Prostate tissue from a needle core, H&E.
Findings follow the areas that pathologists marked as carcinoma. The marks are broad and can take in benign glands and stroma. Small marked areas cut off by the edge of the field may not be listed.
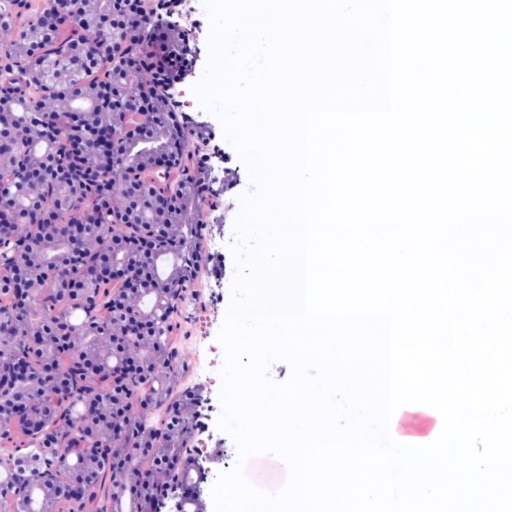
Adenocarcinoma, Gleason pattern 4 in about 85% of the tissue.